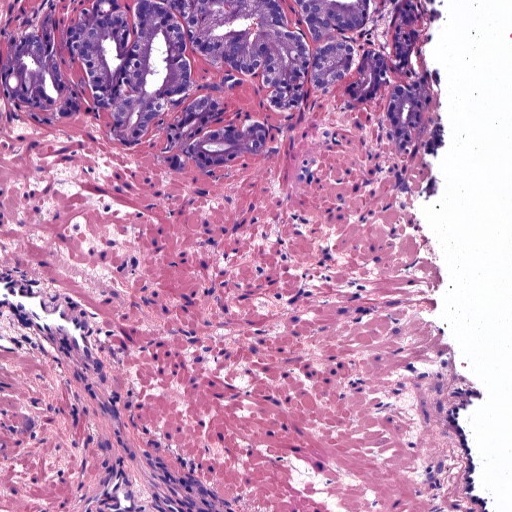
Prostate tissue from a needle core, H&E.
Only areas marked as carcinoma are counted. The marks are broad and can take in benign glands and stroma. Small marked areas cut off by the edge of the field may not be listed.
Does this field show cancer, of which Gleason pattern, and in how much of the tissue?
Yes: prostatic adenocarcinoma, Gleason patterns 4 and 3.
Pattern 4 in about 15% and pattern 3 in under 5% of the tissue.